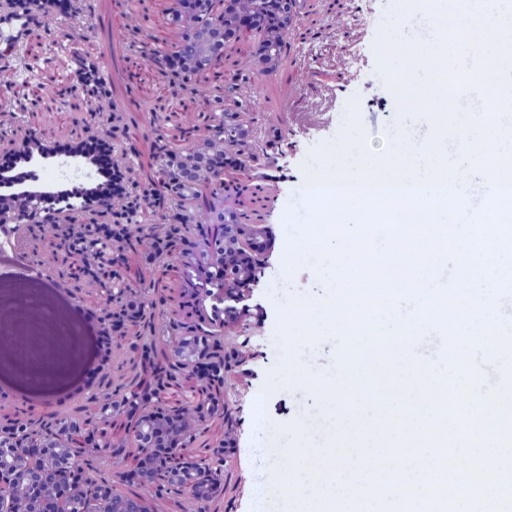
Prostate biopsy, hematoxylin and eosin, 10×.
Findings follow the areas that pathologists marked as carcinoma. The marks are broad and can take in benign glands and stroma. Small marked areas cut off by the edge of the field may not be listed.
Adenocarcinoma, Gleason pattern 4 in about 25% of the tissue.
No cribriform glands.